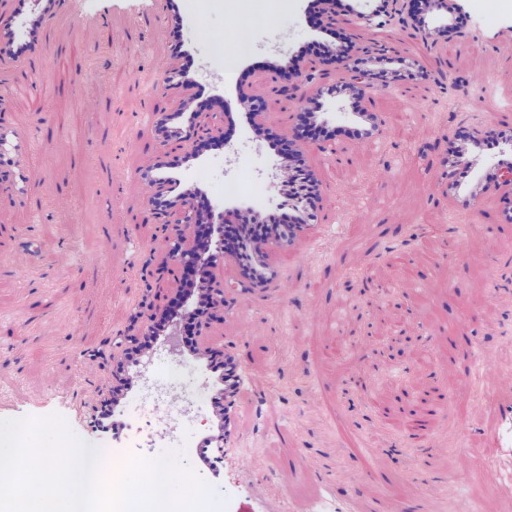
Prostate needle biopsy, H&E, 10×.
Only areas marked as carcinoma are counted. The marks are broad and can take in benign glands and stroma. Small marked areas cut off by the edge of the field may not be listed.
No carcinoma. Benign prostate.